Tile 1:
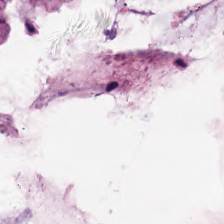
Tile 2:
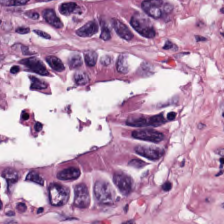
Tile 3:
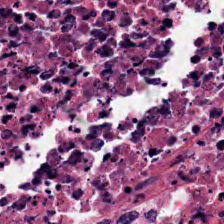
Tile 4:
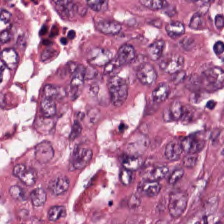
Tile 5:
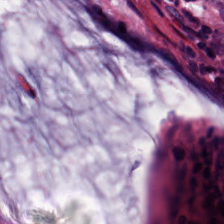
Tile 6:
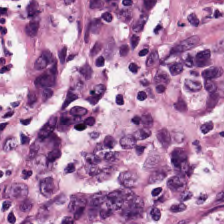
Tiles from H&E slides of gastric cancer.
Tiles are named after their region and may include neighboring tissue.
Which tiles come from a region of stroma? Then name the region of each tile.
None of them.
Tile 1: mucus.
Tile 2: tumor epithelium.
Tile 3: debris.
Tile 4: tumor epithelium.
Tile 5: mucus.
Tile 6: tumor epithelium.